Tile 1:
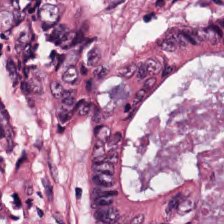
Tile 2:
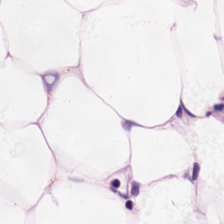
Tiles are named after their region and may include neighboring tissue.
Stomach tissue of gastric cancer patients, hematoxylin and eosin.
Tile 1: tumor epithelium.
Tile 2: adipose tissue.